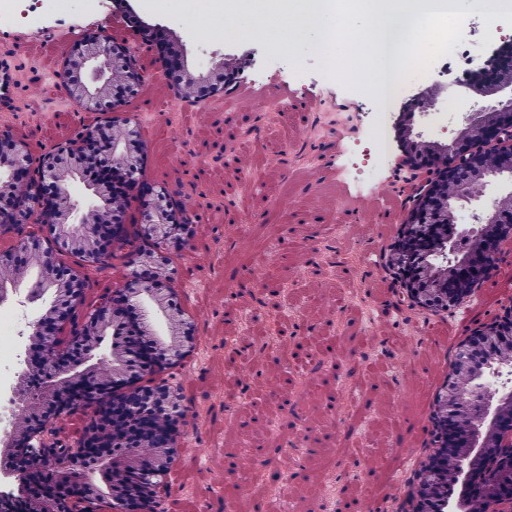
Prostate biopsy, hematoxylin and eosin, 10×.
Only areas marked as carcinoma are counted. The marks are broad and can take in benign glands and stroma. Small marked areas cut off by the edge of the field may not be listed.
No carcinoma. Benign prostate.